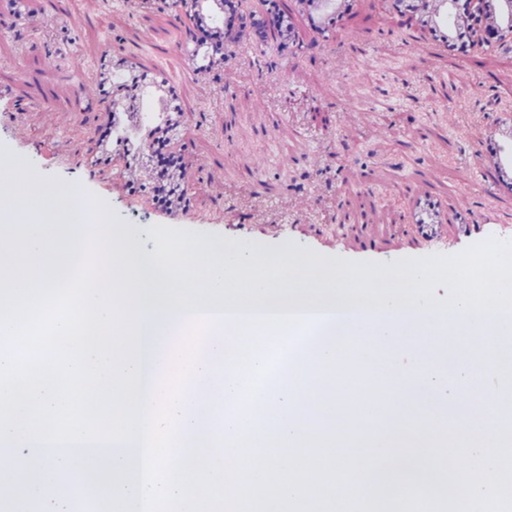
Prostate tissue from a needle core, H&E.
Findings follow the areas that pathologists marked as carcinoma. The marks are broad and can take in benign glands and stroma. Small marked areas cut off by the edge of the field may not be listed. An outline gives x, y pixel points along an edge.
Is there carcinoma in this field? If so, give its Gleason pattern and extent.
Yes: prostatic adenocarcinoma, Gleason pattern 4.
Pattern 4 in about 30% of the tissue.
Cribriform pattern: absent.
Pattern 4:
351,0 144,0 152,23 133,30 107,52 96,92 99,138 90,164 97,174 145,191 168,211 183,208 192,195 194,176 180,146 176,93 154,72 155,54 165,41 191,27 194,40 186,54 190,68 201,74 239,72 245,42 301,46 342,20
381,0 389,26 407,43 473,74 497,69 501,88 511,94 511,0